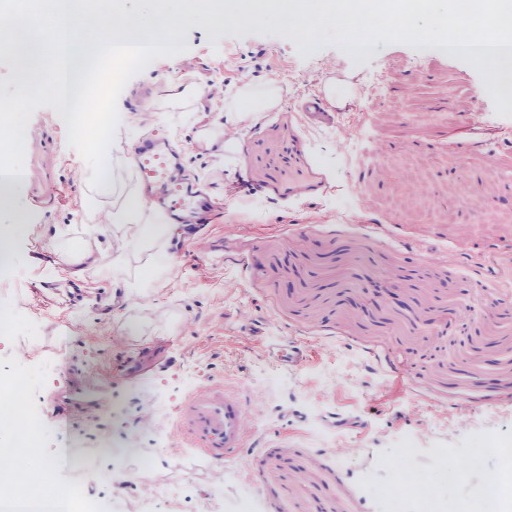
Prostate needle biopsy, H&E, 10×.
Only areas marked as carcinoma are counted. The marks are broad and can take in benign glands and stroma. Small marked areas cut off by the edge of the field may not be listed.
Benign prostatic tissue; no carcinoma.